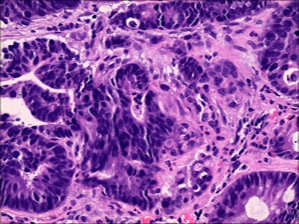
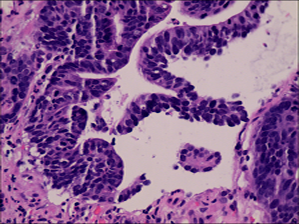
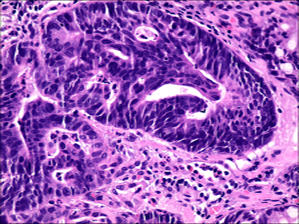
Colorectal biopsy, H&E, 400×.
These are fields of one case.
Impression: colorectal adenocarcinoma.